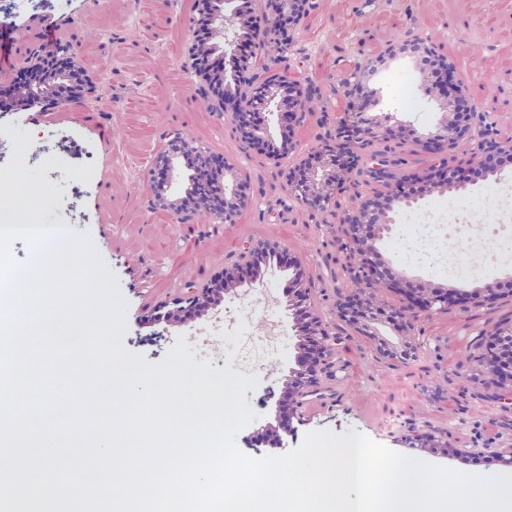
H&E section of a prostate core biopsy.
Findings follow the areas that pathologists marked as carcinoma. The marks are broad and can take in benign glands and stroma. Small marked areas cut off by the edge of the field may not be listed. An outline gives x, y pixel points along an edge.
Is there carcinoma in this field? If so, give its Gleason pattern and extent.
Benign prostatic tissue; no carcinoma.